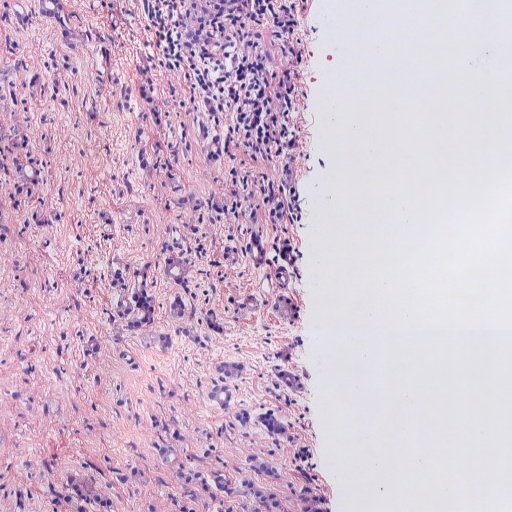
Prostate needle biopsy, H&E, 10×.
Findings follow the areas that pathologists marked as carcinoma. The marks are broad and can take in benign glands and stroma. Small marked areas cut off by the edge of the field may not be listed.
Adenocarcinoma of the prostate, Gleason pattern 5 in nearly all of the tissue.